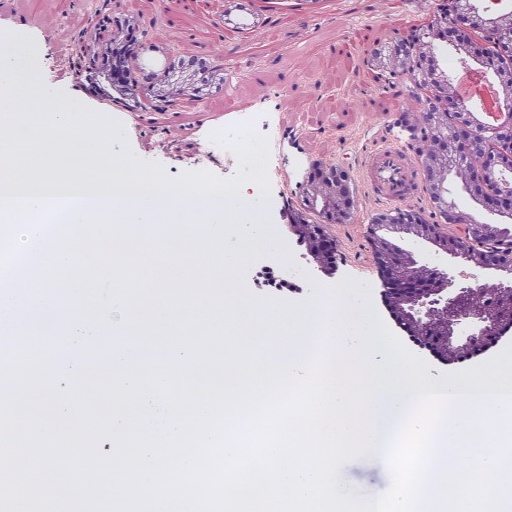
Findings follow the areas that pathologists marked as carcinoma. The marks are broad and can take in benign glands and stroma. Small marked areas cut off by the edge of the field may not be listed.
H&E section of a prostate core biopsy.
Prostatic adenocarcinoma, Gleason pattern 3 in about 65% of the tissue.